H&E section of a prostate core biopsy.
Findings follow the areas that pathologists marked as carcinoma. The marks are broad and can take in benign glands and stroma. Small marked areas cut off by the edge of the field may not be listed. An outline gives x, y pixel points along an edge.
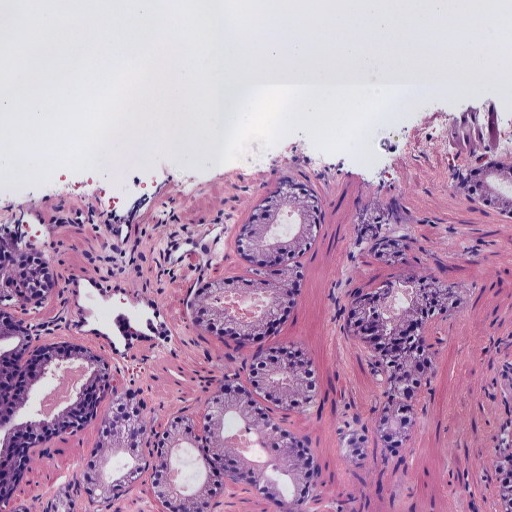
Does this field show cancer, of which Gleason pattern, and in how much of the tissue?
Yes: prostatic adenocarcinoma, Gleason patterns 3 and 4.
Pattern 3 in about 35% and pattern 4 in about 20% of the tissue.
Pattern 3:
(319, 179) (267, 179) (239, 217) (228, 259) (178, 292) (180, 323) (218, 344) (214, 375) (197, 397) (152, 419) (146, 391) (131, 395) (70, 467) (27, 500) (13, 498) (23, 471) (54, 439) (91, 423) (125, 385) (129, 366) (103, 346) (27, 340) (28, 326) (49, 308) (38, 228) (0, 224) (0, 511) (115, 511) (142, 473) (166, 511) (212, 511) (234, 484) (274, 511) (311, 511) (317, 454) (307, 420) (328, 404) (328, 380) (285, 326) (335, 201) (331, 209)
Pattern 4:
(511, 163) (460, 175) (468, 208) (391, 195) (344, 237) (325, 321) (388, 371) (370, 405) (357, 392) (344, 394) (339, 444) (350, 480) (369, 482) (383, 465) (403, 482) (420, 475) (424, 388) (442, 360) (454, 362) (443, 332) (473, 303) (466, 285) (493, 268) (511, 237)
(511, 328) (470, 372) (496, 416) (496, 480) (489, 511) (511, 511)